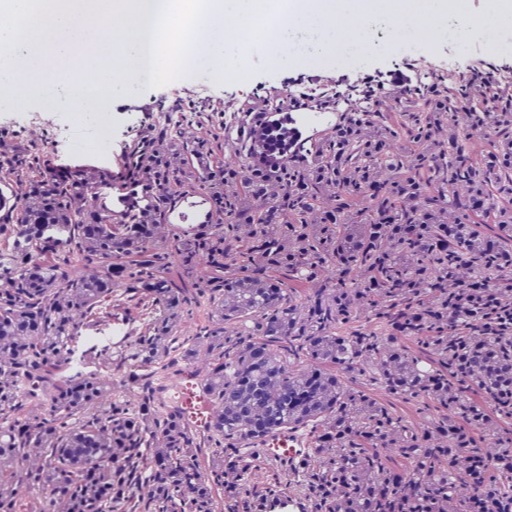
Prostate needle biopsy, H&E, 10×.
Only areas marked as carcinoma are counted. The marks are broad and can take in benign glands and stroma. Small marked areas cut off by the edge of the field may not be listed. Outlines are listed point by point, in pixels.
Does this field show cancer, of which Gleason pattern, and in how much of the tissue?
Yes: prostatic adenocarcinoma, Gleason patterns 5 and 4.
Pattern 5 in about 55% and pattern 4 in about 35% of the tissue.
Pattern 5:
511,90 380,98 343,161 228,232 184,418 59,511 511,511
Pattern 4:
358,101 281,90 184,117 140,144 144,201 90,215 68,205 53,164 0,153 0,511 50,509 153,416 189,344 202,252